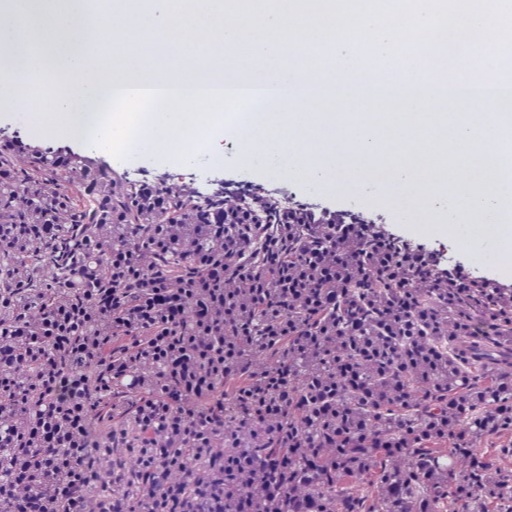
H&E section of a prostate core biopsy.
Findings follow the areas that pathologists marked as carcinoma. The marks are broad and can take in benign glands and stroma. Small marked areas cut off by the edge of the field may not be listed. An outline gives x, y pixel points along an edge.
Prostatic adenocarcinoma, Gleason pattern 5 in about 90% of the tissue.
Pattern 5:
0,170 0,511 511,511 501,303 305,223